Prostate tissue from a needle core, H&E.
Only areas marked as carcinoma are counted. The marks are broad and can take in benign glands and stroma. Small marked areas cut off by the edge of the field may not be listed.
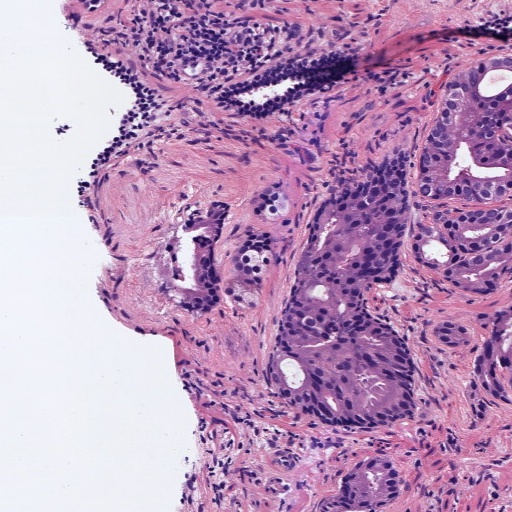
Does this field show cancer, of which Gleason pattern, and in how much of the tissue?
Yes: adenocarcinoma of the prostate, Gleason pattern 4.
Pattern 4 in about 15% of the tissue.